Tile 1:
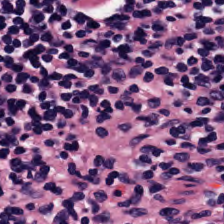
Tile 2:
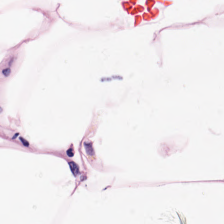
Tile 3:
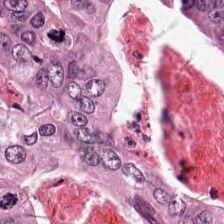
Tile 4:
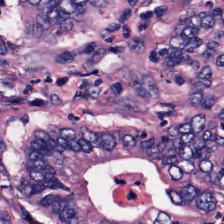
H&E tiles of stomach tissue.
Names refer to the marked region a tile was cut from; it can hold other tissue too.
Tile 1: lymphocyte aggregate.
Tile 2: adipose tissue.
Tile 3: tumor epithelium.
Tile 4: tumor epithelium.